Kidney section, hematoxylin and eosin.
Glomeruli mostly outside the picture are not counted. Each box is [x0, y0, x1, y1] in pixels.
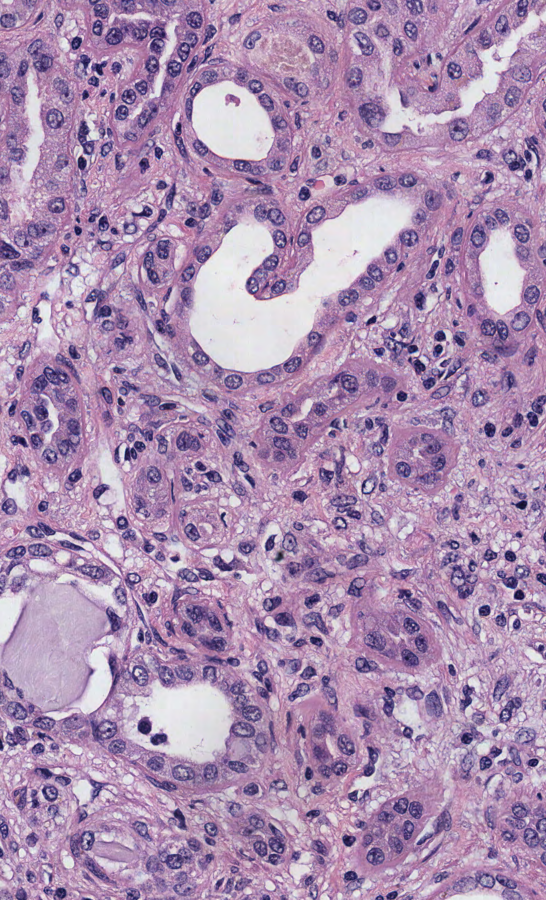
This field holds no glomerulus.